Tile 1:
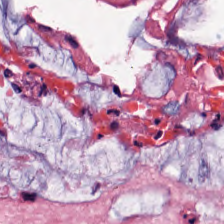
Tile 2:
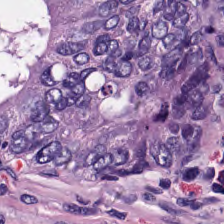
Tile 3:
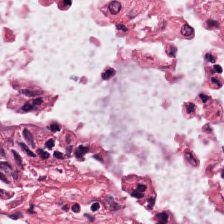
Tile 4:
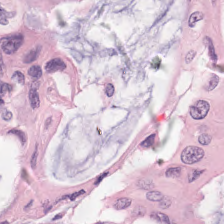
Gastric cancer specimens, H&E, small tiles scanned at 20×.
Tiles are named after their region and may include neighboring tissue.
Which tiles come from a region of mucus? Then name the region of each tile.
Tiles 1, 3 and 4.
Tile 1: mucus.
Tile 2: tumor epithelium.
Tile 3: mucus.
Tile 4: mucus.